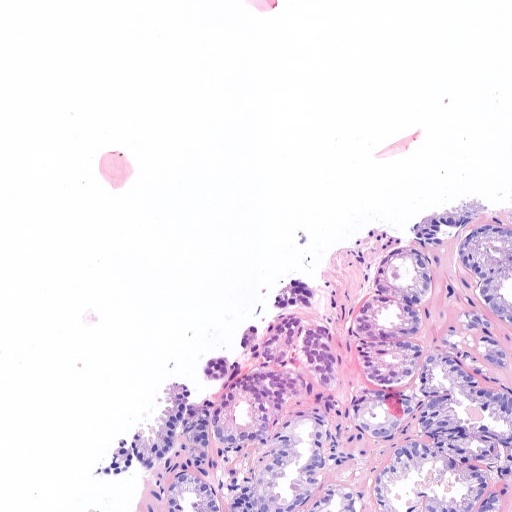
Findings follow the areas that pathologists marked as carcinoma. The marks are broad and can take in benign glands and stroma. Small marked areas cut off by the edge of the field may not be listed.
Prostate needle biopsy, H&E, 10×.
Adenocarcinoma, Gleason pattern 3 in about 85% of the tissue.